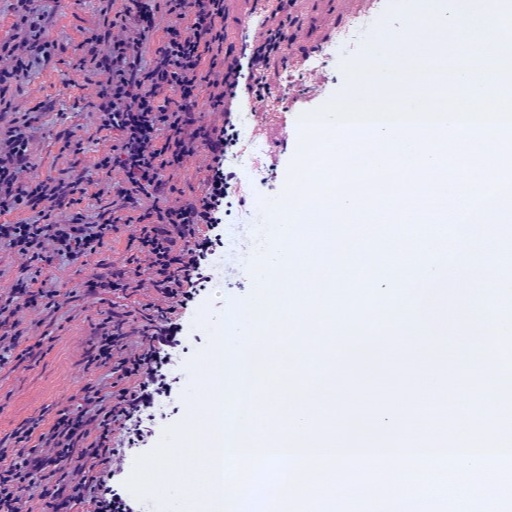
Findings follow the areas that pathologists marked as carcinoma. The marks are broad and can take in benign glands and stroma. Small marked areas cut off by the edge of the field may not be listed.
Prostate biopsy, hematoxylin and eosin, 10×.
Adenocarcinoma, Gleason pattern 5 in about 5% of the tissue.